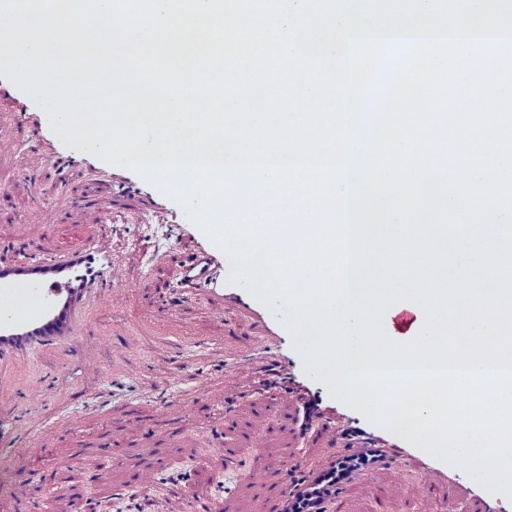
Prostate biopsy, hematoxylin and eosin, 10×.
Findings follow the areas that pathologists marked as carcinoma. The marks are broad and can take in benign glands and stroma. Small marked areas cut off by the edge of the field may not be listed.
No carcinoma. Benign prostate.